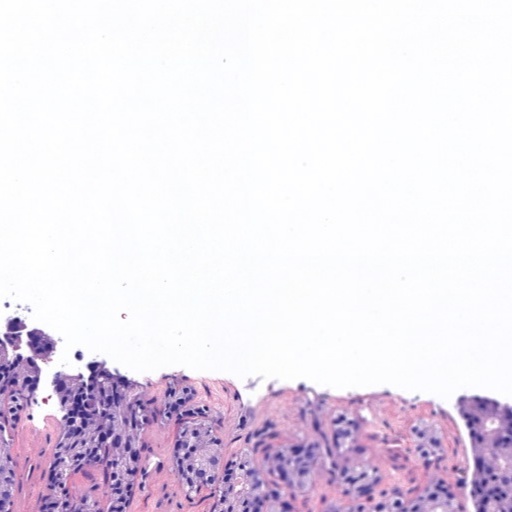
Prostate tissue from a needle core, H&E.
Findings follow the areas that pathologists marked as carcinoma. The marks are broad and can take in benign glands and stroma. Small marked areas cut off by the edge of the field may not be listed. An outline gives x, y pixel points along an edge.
Adenocarcinoma, Gleason pattern 4 in under 5% of the tissue.
No cribriform glands.
Pattern 4:
56,456 50,467 46,488 35,511 92,511 94,496 87,490 82,494 77,505 74,508 72,507 73,474 71,467 64,458